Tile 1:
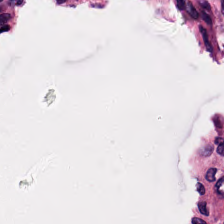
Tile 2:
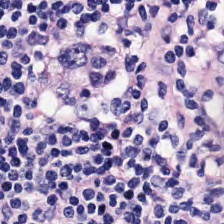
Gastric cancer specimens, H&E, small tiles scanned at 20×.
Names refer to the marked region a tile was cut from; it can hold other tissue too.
Tile 1: mucin.
Tile 2: lymphocyte aggregate.